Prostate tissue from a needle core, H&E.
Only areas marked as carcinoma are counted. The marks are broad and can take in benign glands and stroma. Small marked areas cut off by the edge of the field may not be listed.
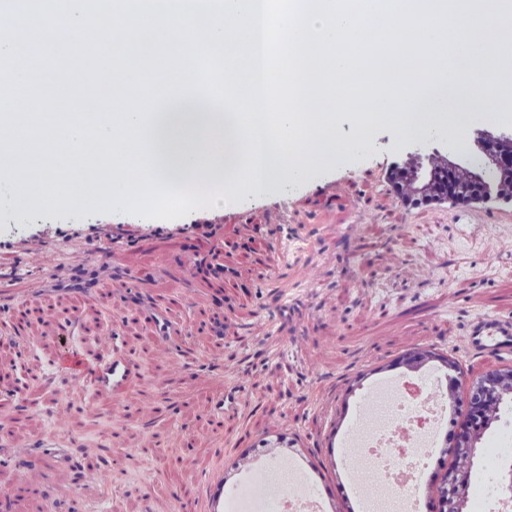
Adenocarcinoma, Gleason pattern 4 in about 20% of the tissue.
No cribriform glands.